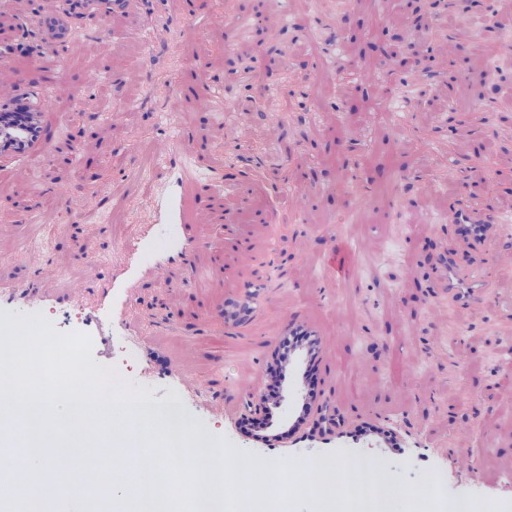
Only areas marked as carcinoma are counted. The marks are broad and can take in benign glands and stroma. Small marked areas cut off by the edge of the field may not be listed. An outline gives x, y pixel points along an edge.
H&E section of a prostate core biopsy.
Benign prostatic tissue; no carcinoma.